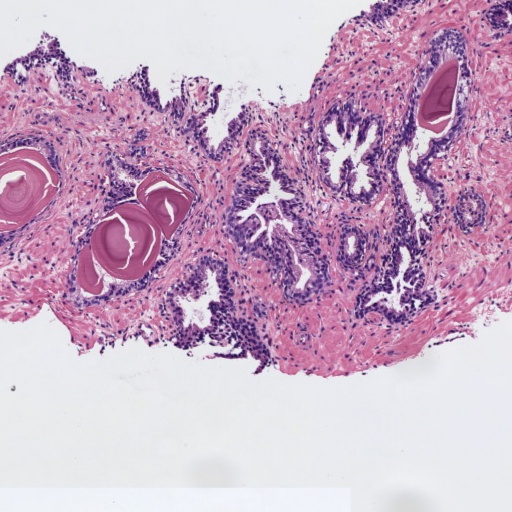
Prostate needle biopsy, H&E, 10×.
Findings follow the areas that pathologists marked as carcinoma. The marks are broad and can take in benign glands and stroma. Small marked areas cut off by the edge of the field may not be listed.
No carcinoma. Benign prostate.